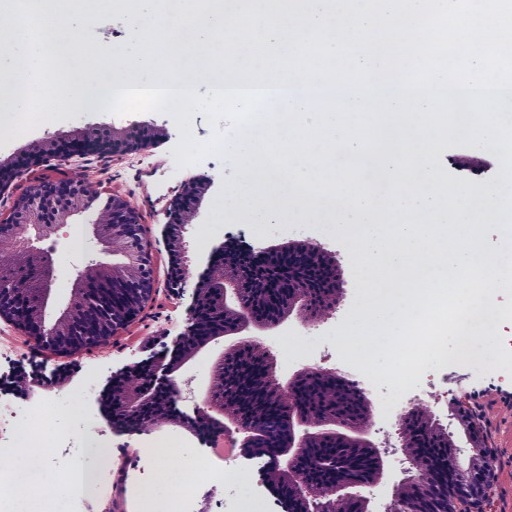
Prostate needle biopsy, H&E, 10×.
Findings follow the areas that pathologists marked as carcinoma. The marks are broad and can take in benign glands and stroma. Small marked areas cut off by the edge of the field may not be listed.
Benign prostatic tissue; no carcinoma.